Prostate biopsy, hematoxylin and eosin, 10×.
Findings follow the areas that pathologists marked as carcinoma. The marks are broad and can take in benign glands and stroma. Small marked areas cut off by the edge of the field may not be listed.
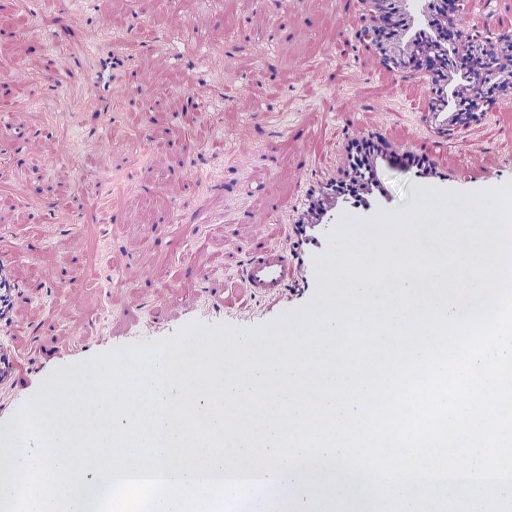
Benign prostatic tissue; no carcinoma.